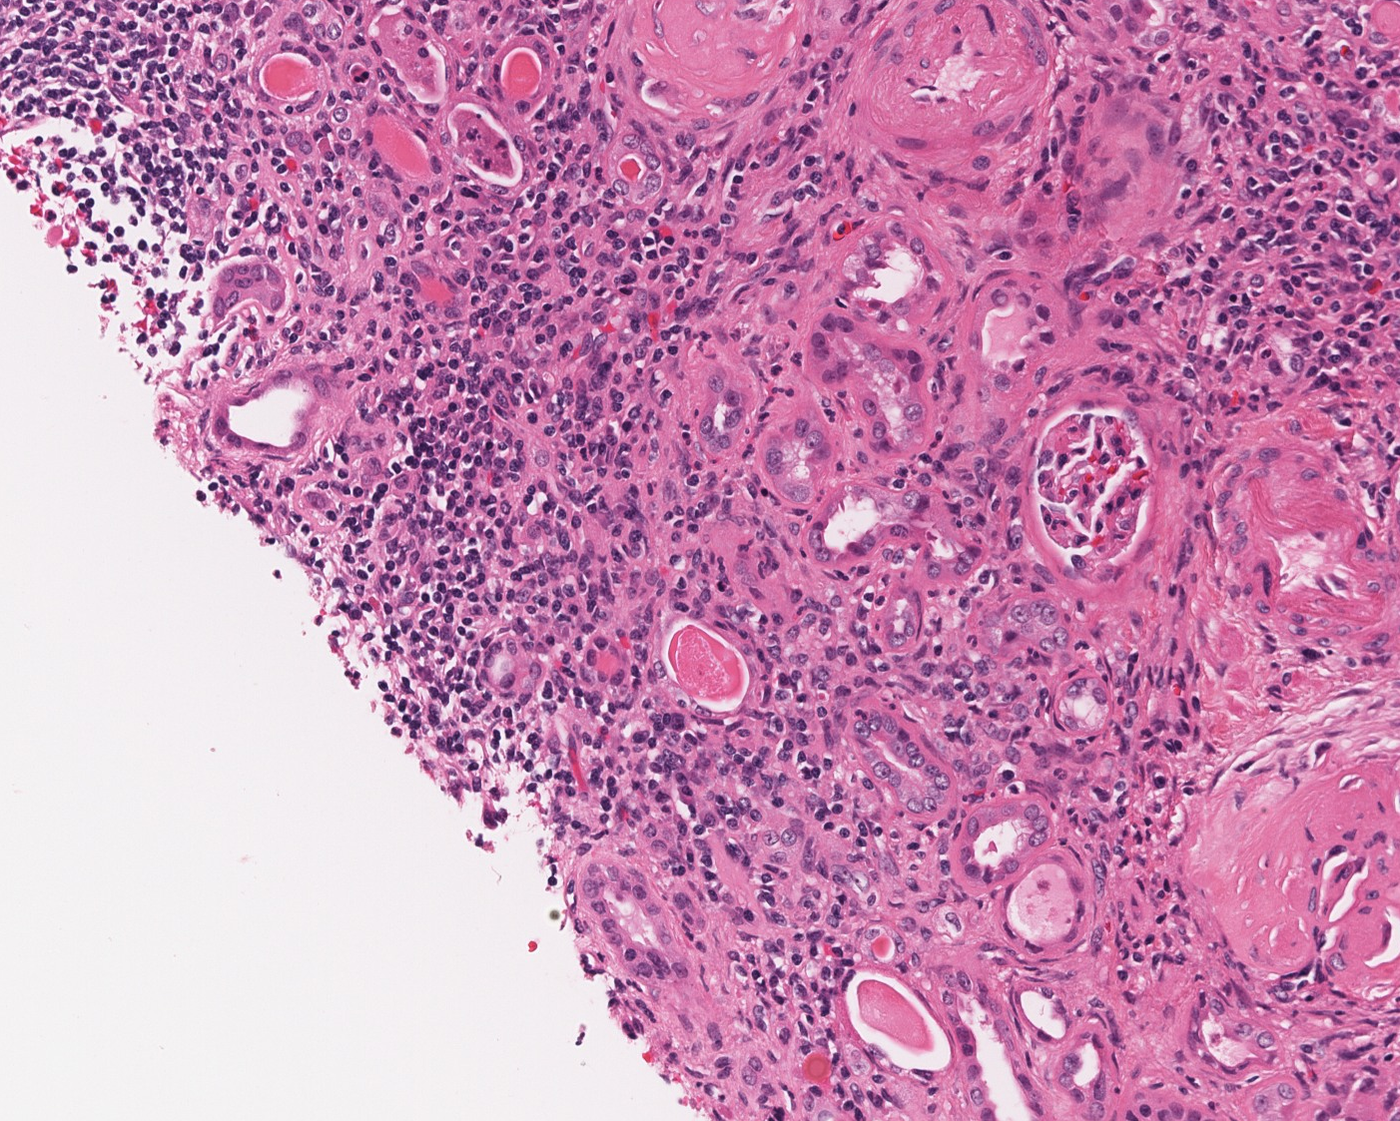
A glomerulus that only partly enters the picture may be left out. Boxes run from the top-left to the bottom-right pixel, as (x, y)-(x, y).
Kidney section, H&E.
Sclerosed glomerulus: (623, 0)-(827, 112) (cut by the edge)
Normal glomerulus: (1006, 407)-(1161, 582)
2 glomeruli: 1 normal and 1 sclerosed.